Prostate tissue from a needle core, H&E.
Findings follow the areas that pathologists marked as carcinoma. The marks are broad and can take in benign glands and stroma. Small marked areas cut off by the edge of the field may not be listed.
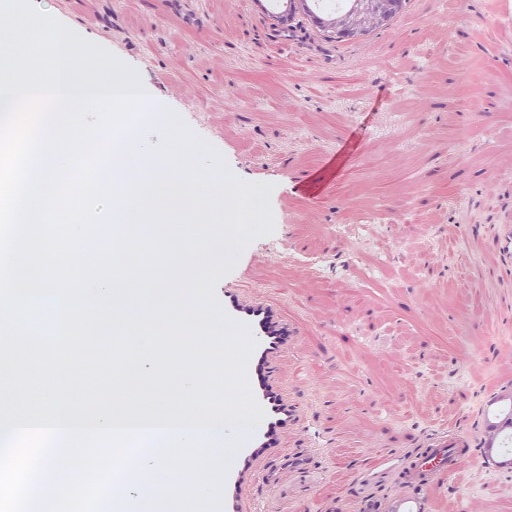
Adenocarcinoma, Gleason pattern 4 in under 5% and pattern 3 in under 5% of the tissue.